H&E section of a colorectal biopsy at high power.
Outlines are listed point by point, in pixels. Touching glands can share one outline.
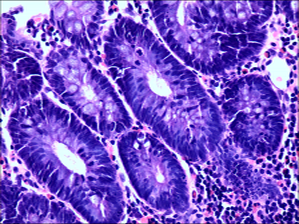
Impression: low-grade intraepithelial neoplasia.
Glands:
0,41 0,105 35,95 42,84 37,61
0,181 0,223 80,223 70,209 43,195 29,193 6,178
13,113 9,132 33,175 69,202 88,223 120,223 124,207 111,161 94,135 43,93 34,104
50,0 50,14 43,22 50,25 49,30 58,33 62,40 68,37 83,48 92,49 89,39 98,24 104,22 100,19 103,12 101,0
50,52 45,77 92,129 104,133 131,125 117,93 87,57 74,48
118,15 103,35 104,62 127,103 169,145 204,159 224,129 219,110 148,29
120,137 119,155 138,195 158,209 186,210 188,191 175,155 150,134 129,132
158,31 189,66 211,75 259,52 272,1 154,0
259,74 228,81 228,100 222,105 228,119 233,120 235,145 252,159 276,149 283,126 278,98 268,77
276,0 275,3 276,13 282,13 290,19 298,21 298,0